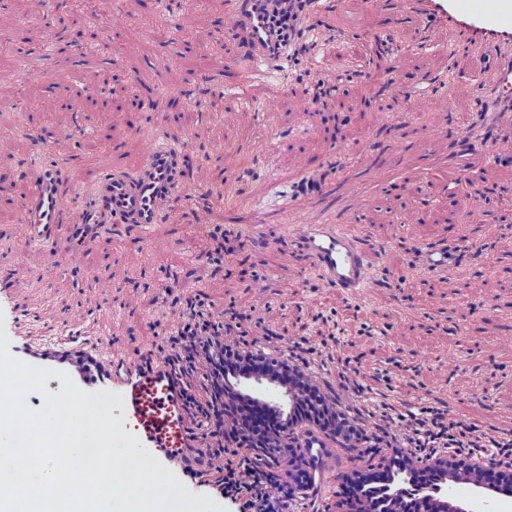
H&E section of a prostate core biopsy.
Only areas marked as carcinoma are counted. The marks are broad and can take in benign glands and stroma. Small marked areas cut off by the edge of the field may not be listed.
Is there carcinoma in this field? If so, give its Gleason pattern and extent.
No carcinoma. Benign prostate.